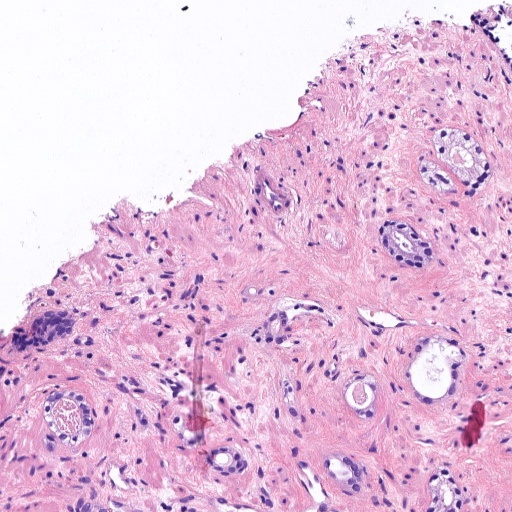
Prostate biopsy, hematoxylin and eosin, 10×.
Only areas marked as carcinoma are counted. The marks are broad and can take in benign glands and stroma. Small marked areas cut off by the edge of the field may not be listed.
Adenocarcinoma of the prostate, Gleason pattern 3 in about 10% of the tissue.